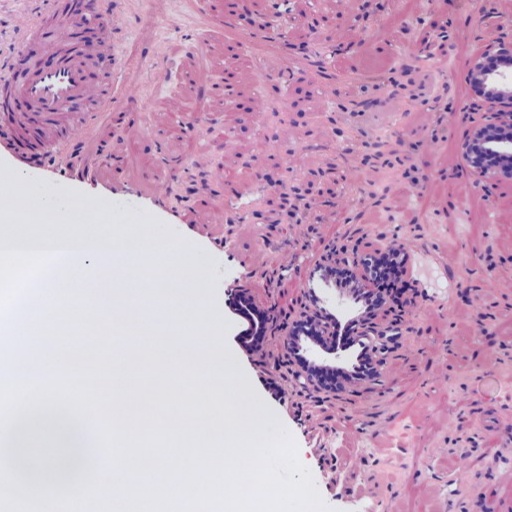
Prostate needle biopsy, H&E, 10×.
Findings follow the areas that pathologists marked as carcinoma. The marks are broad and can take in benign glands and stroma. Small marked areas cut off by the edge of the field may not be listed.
No carcinoma. Benign prostate.